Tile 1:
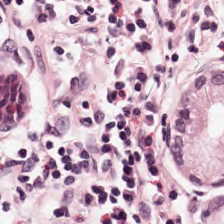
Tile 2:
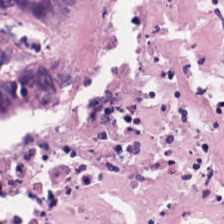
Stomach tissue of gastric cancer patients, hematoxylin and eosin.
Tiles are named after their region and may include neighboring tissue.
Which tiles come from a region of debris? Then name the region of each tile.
Tile 2.
Tile 1: normal gastric mucosa.
Tile 2: debris.